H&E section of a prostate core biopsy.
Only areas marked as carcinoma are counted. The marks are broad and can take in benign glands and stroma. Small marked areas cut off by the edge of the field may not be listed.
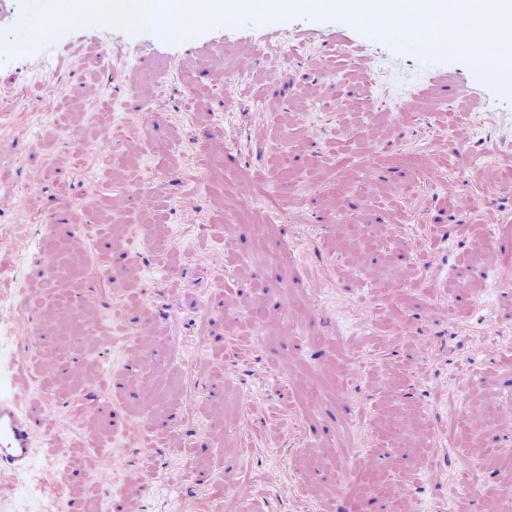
No carcinoma. Benign prostate.